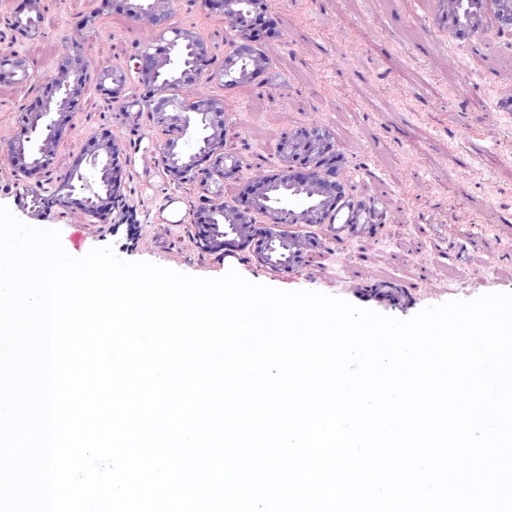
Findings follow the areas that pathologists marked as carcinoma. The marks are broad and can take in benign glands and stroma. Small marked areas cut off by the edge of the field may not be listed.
H&E section of a prostate core biopsy.
Adenocarcinoma, Gleason pattern 3 in about 65% of the tissue.